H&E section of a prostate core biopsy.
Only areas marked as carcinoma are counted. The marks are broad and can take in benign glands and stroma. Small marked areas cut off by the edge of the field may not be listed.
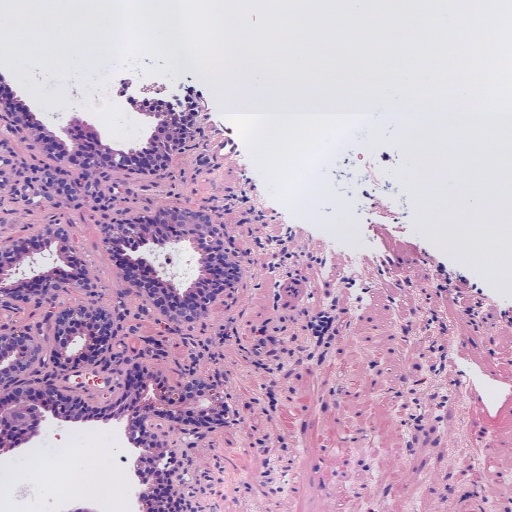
No carcinoma. Benign prostate.